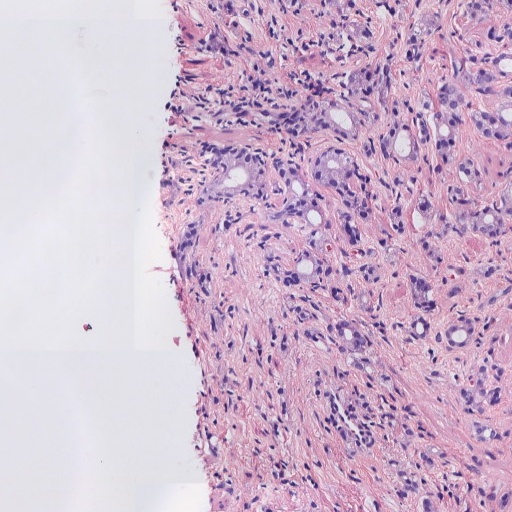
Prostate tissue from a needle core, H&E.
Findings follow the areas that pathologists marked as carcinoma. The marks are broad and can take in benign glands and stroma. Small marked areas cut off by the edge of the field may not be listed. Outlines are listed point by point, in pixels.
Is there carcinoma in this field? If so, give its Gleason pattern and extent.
Yes: prostatic adenocarcinoma, Gleason pattern 5.
Pattern 5 in nearly all of the tissue.
Pattern 5:
179,0 192,61 163,114 214,403 254,421 295,511 511,511 511,0